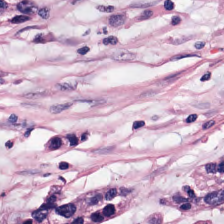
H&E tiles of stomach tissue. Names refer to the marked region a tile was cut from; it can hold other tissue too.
Tissue class: stroma.